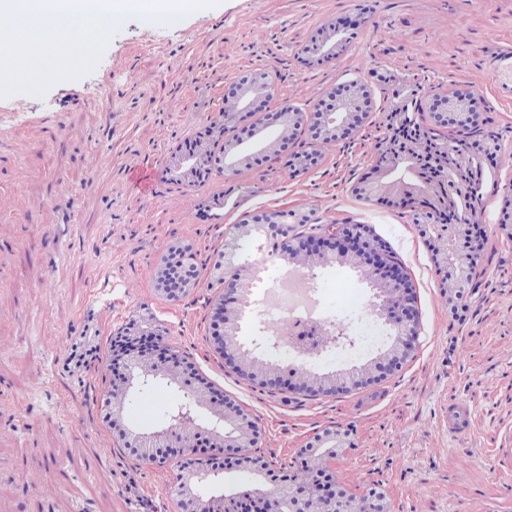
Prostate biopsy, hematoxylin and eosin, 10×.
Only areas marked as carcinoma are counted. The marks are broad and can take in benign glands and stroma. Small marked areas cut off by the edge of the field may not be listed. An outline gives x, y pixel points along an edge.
Adenocarcinoma of the prostate, Gleason pattern 4 in about 65% of the tissue.
Cribriform pattern: absent.
Pattern 4:
105,510 100,487 94,476 76,467 64,468 60,480 54,473 27,475 5,501 0,496 0,511
510,44 478,41 467,77 362,64 380,9 352,0 290,51 228,80 164,151 155,193 176,209 192,204 200,230 302,184 334,190 362,161 354,194 368,208 305,196 210,244 180,232 148,263 131,251 91,272 44,364 116,510 402,510 398,429 353,482 372,447 368,426 430,341 420,277 377,213 406,230 432,289 430,389 442,427 454,436 474,426 480,398 465,352 490,299 511,334